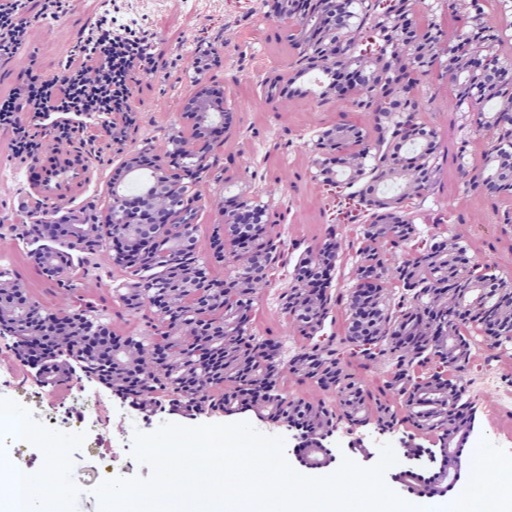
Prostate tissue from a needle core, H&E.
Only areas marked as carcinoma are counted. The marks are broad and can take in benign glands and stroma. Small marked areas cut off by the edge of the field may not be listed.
Diagnosis: adenocarcinoma of the prostate
Gleason pattern 4: about 55% of the tissue